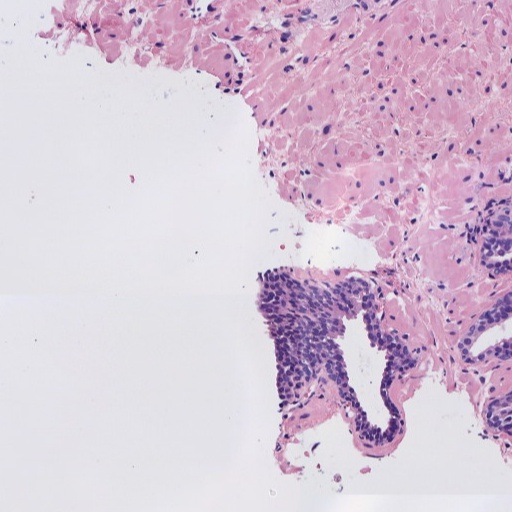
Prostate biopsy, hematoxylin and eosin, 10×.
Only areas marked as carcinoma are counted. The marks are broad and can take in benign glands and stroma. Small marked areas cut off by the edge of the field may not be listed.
Benign prostatic tissue; no carcinoma.